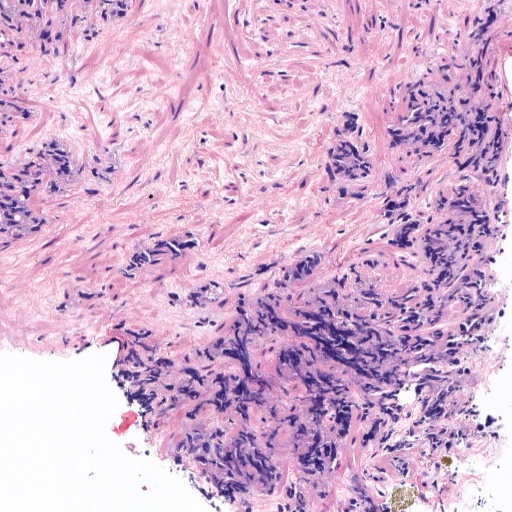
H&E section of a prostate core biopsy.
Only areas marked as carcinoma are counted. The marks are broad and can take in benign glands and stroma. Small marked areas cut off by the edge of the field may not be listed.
Prostatic adenocarcinoma, Gleason pattern 5 in about 10% of the tissue.